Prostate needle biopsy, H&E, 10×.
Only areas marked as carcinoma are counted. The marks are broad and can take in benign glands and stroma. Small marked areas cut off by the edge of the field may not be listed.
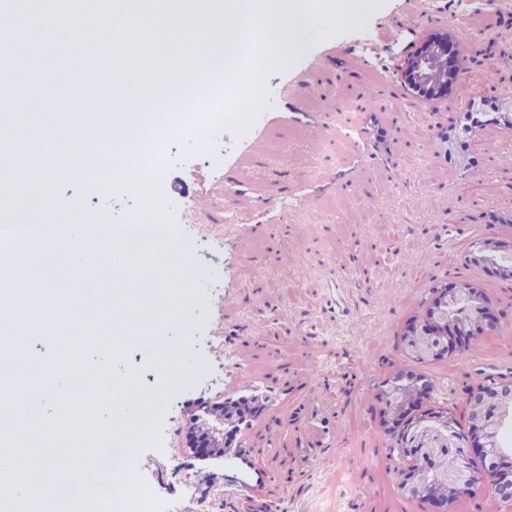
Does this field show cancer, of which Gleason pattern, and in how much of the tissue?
Yes: adenocarcinoma, Gleason pattern 3.
Pattern 3 in about 25% of the tissue.